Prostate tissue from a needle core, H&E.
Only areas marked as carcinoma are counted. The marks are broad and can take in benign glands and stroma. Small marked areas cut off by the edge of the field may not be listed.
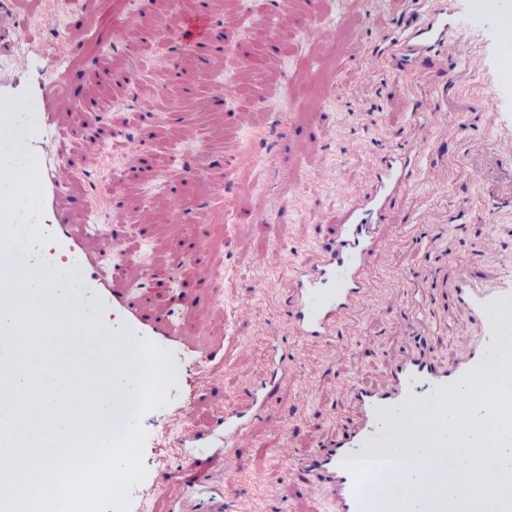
Benign prostatic tissue; no carcinoma.